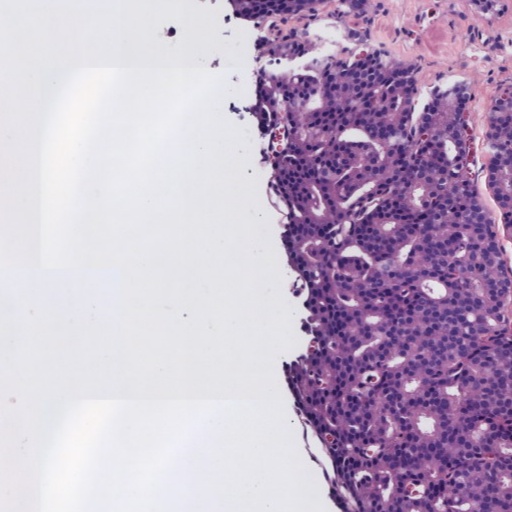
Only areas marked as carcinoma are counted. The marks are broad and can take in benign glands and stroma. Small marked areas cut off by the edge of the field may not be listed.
Prostate needle biopsy, H&E, 10×.
Adenocarcinoma, Gleason pattern 4 in about 80% of the tissue.
There is a cribriform component.